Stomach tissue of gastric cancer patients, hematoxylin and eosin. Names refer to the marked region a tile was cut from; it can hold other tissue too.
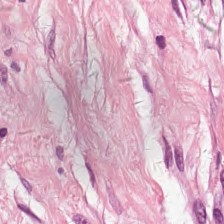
Tissue class: stroma.
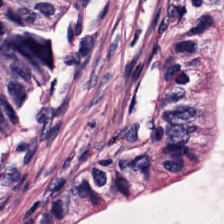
Tissue class: tumor epithelium.
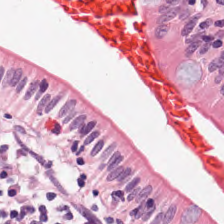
Tissue class: normal mucosa.
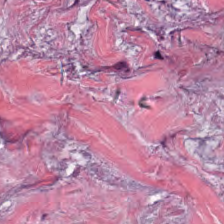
Tissue class: stroma.